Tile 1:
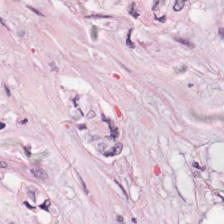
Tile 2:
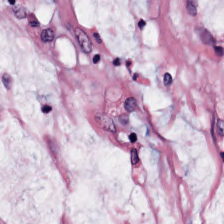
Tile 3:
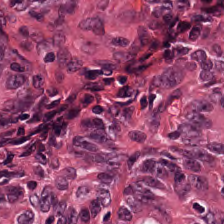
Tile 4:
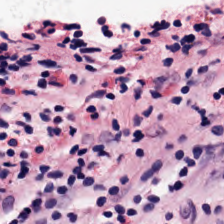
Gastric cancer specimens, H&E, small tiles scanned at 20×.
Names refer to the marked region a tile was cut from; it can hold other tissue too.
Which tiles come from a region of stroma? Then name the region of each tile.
Tile 1.
Tile 1: stroma.
Tile 2: mucin.
Tile 3: tumor epithelium.
Tile 4: lymphocyte aggregate.